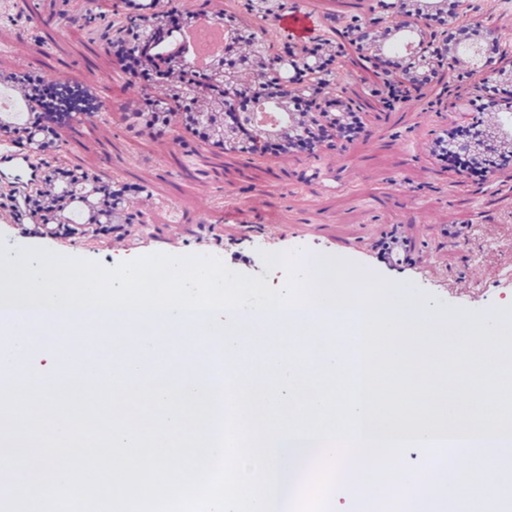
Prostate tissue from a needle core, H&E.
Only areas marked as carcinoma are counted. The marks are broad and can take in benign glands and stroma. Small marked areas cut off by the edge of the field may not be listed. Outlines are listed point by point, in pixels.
Adenocarcinoma, Gleason pattern 4 in about 85% of the tissue.
No cribriform glands.
Pattern 4:
(0, 0) (0, 196) (146, 234) (511, 204) (511, 0)